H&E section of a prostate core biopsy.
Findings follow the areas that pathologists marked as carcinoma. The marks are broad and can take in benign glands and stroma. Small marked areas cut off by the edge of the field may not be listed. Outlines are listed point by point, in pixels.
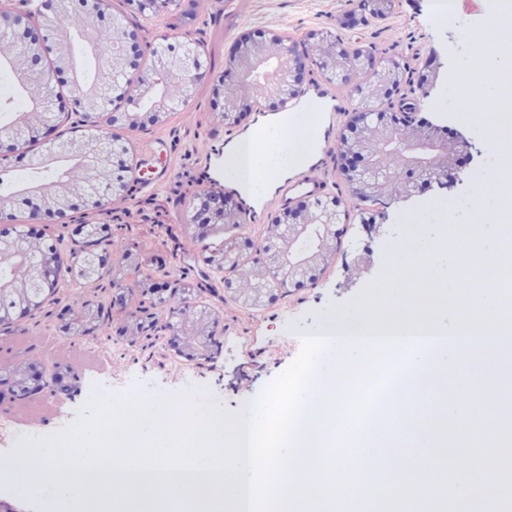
Diagnosis: adenocarcinoma
Gleason pattern 3: about 40% of the tissue
Gleason pattern 4: about 20% of the tissue
Pattern 3:
(301, 37) (246, 29) (215, 67) (197, 35) (144, 50) (131, 15) (99, 0) (42, 0) (0, 13) (0, 64) (26, 97) (25, 108) (0, 120) (0, 265) (7, 266) (0, 334) (32, 319) (59, 283) (51, 228) (104, 212) (135, 183) (129, 132) (152, 133) (191, 107) (208, 111) (220, 134) (274, 119) (309, 86)
(468, 144) (449, 131) (368, 114) (352, 122) (339, 144) (345, 191) (301, 197) (280, 208) (264, 228) (264, 267) (279, 300) (297, 299) (327, 277) (352, 208) (407, 201) (463, 172)
Pattern 4:
(78, 366) (69, 360) (57, 363) (44, 359) (0, 366) (0, 407) (7, 400) (29, 399) (53, 392) (73, 400) (81, 383) (77, 382)
(243, 202) (221, 188) (207, 185) (194, 190) (183, 203) (194, 259) (203, 276) (222, 295) (227, 308) (223, 311) (198, 298) (189, 281) (168, 277) (164, 258) (146, 255) (142, 245) (131, 242) (113, 263) (113, 216) (105, 212) (85, 216) (69, 231) (70, 241) (81, 249) (73, 264) (73, 278) (79, 285) (93, 286) (88, 294) (69, 302) (57, 322) (60, 333) (68, 337) (94, 335) (117, 319) (118, 340) (123, 344) (164, 331) (181, 363) (199, 366) (213, 362) (222, 355) (218, 330) (226, 314) (264, 316) (279, 302) (259, 257)
(114, 0) (130, 14) (150, 20) (171, 20) (180, 28) (191, 27) (207, 5) (228, 4) (235, 0)
(305, 34) (306, 48) (313, 57) (317, 75) (333, 90) (345, 90) (350, 86) (347, 103) (355, 111) (378, 112) (412, 86) (417, 88) (422, 99) (434, 85) (439, 56) (434, 48) (426, 53) (418, 65) (412, 66) (402, 59) (390, 56) (377, 62) (375, 52) (368, 47) (354, 50) (345, 47) (346, 37) (354, 30) (393, 14) (392, 0) (358, 0) (338, 12) (330, 22) (313, 27)